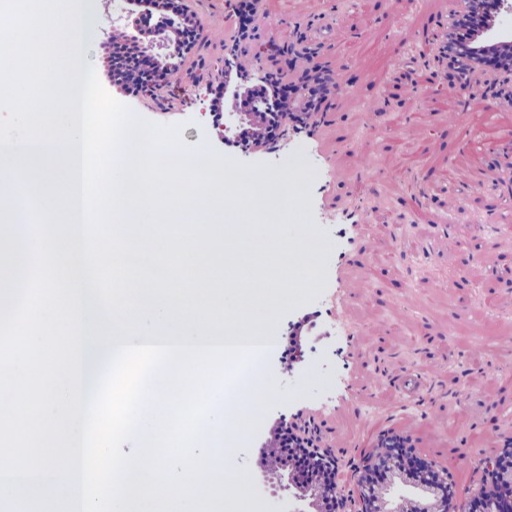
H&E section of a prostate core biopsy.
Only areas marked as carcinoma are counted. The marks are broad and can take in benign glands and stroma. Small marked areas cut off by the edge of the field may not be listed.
Benign prostatic tissue; no carcinoma.